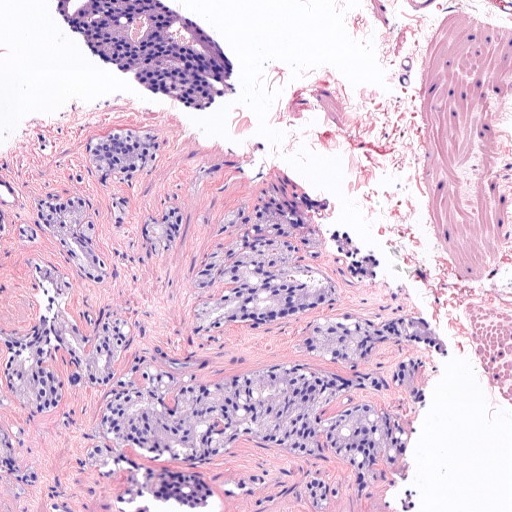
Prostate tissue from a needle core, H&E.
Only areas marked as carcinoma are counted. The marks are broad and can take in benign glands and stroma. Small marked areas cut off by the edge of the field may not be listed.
Adenocarcinoma of the prostate, Gleason pattern 4 in about 20% of the tissue.
No cribriform glands.